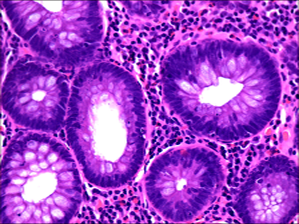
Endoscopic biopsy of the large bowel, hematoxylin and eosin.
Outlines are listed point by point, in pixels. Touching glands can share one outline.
Impression: low-grade dysplasia (intraepithelial neoplasia).
Epithelium:
0,0 19,34 51,62 74,68 92,59 102,33 96,0
18,61 0,88 1,105 16,123 56,129 68,95 67,78 60,72
12,140 0,162 0,223 68,223 80,203 80,182 68,152 43,134
100,63 75,78 66,130 86,178 101,186 119,186 134,174 144,155 140,85 130,74
202,148 168,150 157,155 146,178 151,202 176,221 191,217 201,207 222,171 215,156
165,59 160,73 166,102 205,135 214,133 224,140 245,137 260,130 275,112 280,80 262,48 206,39 179,46
298,166 285,156 277,155 262,160 250,172 234,206 243,223 298,223